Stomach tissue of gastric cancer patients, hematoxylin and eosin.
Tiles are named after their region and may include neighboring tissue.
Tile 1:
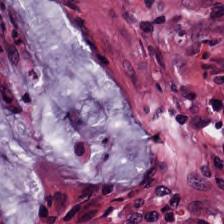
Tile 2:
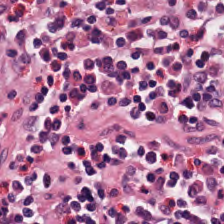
Tile 1: mucus.
Tile 2: lymphocyte aggregate.